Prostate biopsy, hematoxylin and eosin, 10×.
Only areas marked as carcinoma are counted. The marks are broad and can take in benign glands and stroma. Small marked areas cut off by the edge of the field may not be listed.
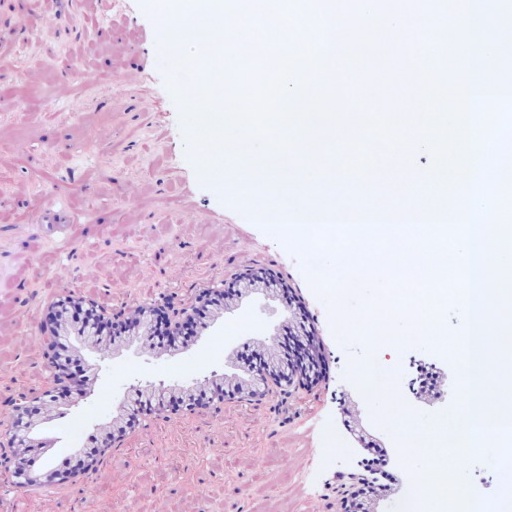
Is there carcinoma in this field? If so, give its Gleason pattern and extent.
No carcinoma. Benign prostate.